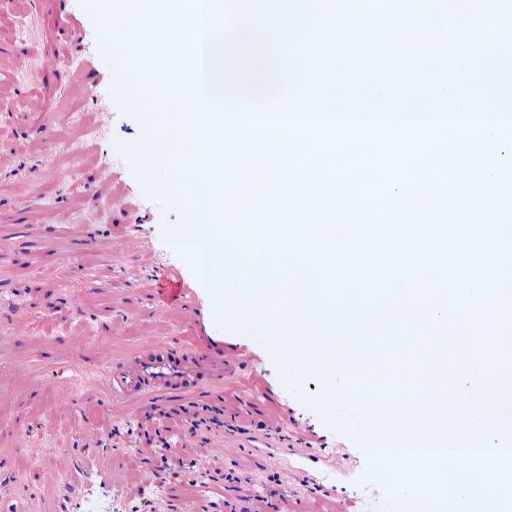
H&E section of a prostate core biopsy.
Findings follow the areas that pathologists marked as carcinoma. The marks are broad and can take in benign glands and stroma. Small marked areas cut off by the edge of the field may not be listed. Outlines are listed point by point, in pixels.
No carcinoma. Benign prostate.